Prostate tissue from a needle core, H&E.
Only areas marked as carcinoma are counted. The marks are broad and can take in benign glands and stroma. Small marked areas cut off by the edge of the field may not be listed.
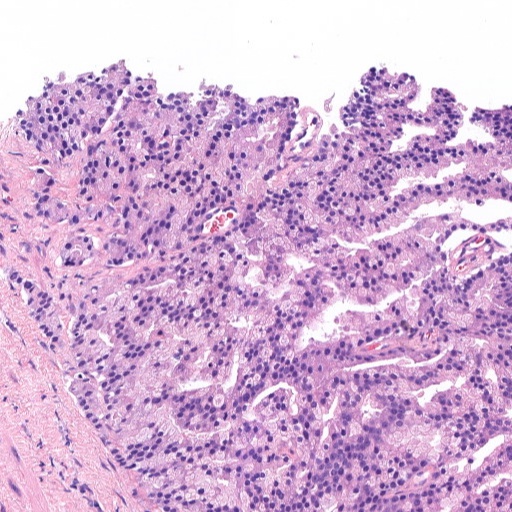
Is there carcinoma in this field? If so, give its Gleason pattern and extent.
Yes: prostatic adenocarcinoma, Gleason pattern 4.
Pattern 4 in about 80% of the tissue.
Cribriform pattern: absent.